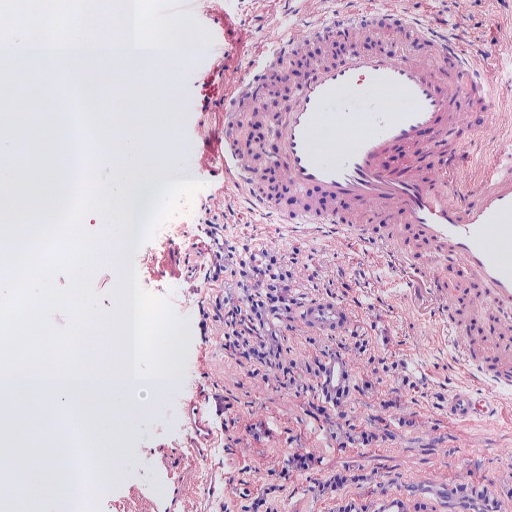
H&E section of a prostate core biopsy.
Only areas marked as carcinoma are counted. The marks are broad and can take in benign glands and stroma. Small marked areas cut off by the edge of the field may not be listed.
Adenocarcinoma of the prostate, Gleason pattern 5 in about 35% of the tissue.